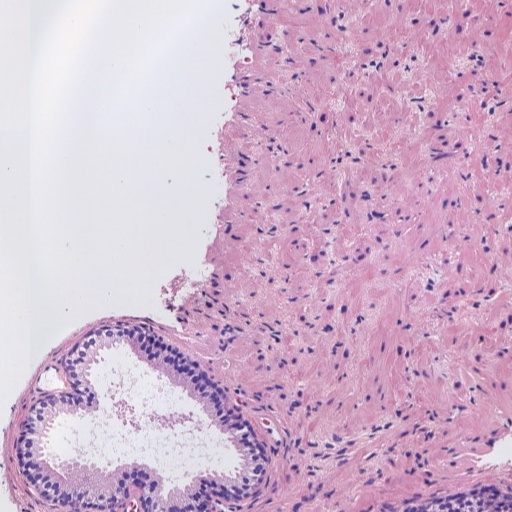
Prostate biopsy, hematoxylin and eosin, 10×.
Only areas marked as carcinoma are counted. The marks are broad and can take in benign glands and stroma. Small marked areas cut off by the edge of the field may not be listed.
No carcinoma. Benign prostate.